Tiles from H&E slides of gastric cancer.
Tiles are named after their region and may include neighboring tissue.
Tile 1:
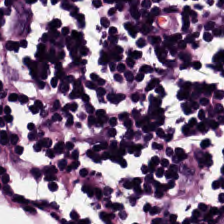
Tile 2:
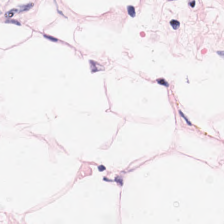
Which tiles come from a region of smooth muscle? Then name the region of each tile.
None of them.
Tile 1: lymphocyte aggregate.
Tile 2: adipose tissue.